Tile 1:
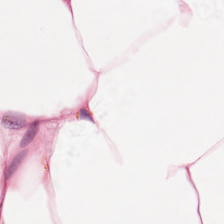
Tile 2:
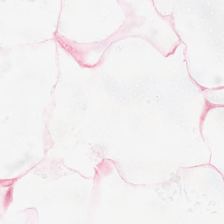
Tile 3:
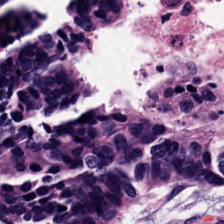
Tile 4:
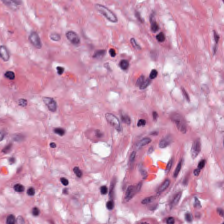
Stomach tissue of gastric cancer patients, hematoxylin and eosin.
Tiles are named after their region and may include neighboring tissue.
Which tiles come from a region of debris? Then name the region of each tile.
None of them.
Tile 1: adipose tissue.
Tile 2: adipose tissue.
Tile 3: tumor epithelium.
Tile 4: stroma.